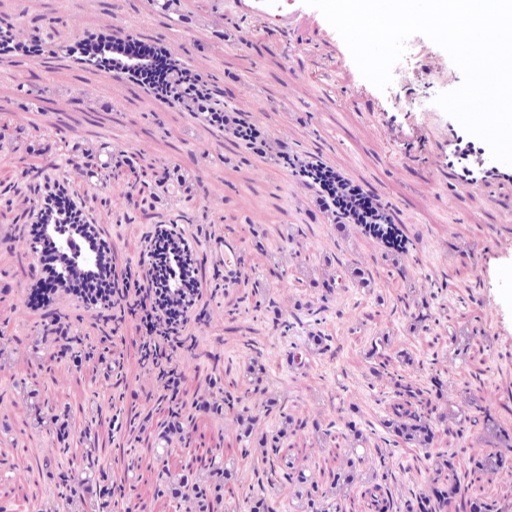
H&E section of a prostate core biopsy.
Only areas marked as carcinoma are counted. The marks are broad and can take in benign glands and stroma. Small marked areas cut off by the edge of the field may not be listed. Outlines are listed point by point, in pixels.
Adenocarcinoma, Gleason pattern 5 in about 25% of the tissue.
Pattern 5:
7,346 0,511 356,511 372,419 225,324 165,343 48,307